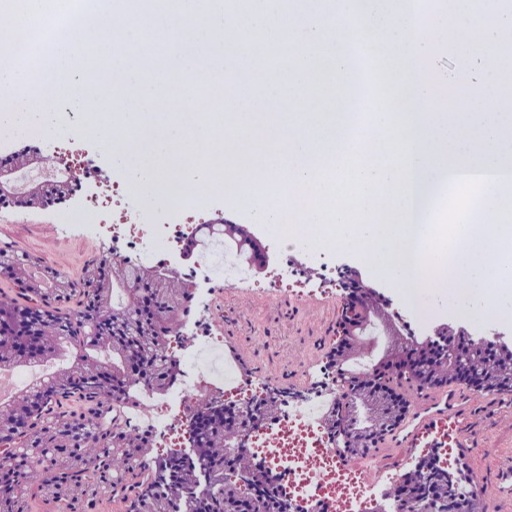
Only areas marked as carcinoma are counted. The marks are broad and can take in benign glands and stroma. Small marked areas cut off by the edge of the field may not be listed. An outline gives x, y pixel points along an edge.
H&E section of a prostate core biopsy.
Diagnosis: prostatic adenocarcinoma
Gleason pattern 4: about 35% of the tissue
Cribriform pattern: absent.
Pattern 4:
0,153 0,511 119,510 151,470 203,274 12,221 4,205 47,201 79,173